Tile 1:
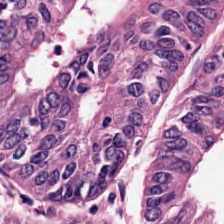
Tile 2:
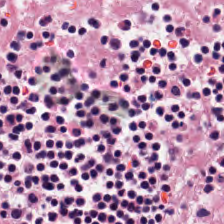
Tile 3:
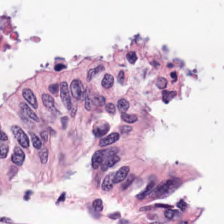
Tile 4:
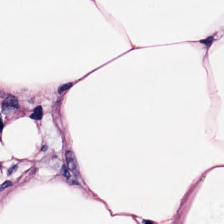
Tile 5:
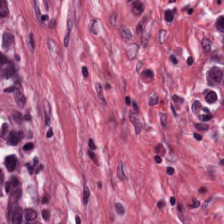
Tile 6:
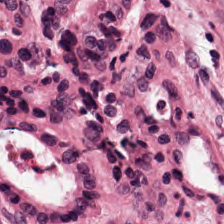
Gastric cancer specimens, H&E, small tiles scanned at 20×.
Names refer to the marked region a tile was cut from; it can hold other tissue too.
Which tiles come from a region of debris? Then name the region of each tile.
None of them.
Tile 1: tumor epithelium.
Tile 2: lymphocyte aggregate.
Tile 3: tumor epithelium.
Tile 4: adipose tissue.
Tile 5: stroma.
Tile 6: tumor epithelium.